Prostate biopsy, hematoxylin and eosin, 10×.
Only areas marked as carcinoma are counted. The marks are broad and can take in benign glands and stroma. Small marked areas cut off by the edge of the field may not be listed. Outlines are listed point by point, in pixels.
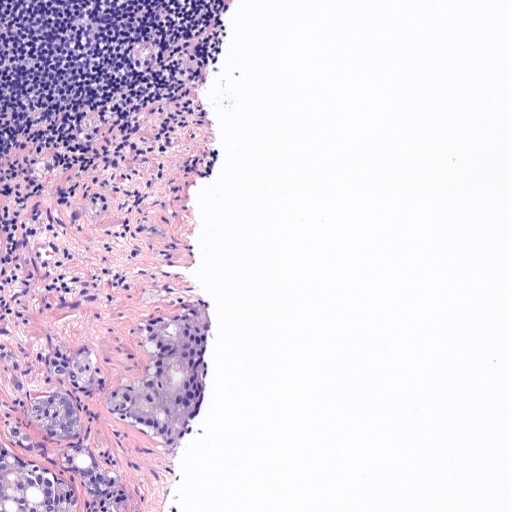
Adenocarcinoma of the prostate, Gleason pattern 4 in about 10% of the tissue.
Pattern 4:
0,422 0,511 141,511 129,483 80,447 75,407 66,397 32,393 22,411